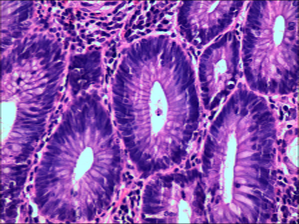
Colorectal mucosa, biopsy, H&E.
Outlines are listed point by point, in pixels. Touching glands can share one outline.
Diagnosis: low-grade intraepithelial neoplasia.
Epithelium:
32,0 0,0 0,50 3,50 12,38 20,37 21,31 29,25 26,19 27,10
58,33 36,32 0,59 0,223 14,223 32,151 63,76 65,50
97,51 71,57 72,99 34,174 35,201 51,217 90,218 109,207 121,183 121,152 108,112 86,92 102,81
167,35 150,36 122,50 122,61 111,81 111,109 118,134 141,177 184,158 199,121 194,68 185,51
262,97 232,94 206,134 202,171 150,181 143,195 146,216 157,223 266,223 274,202 276,139
181,34 192,44 206,43 231,22 244,0 181,0 176,9
234,30 217,37 200,57 199,79 204,105 208,109 215,107 235,84 238,33
252,0 242,40 247,82 264,92 293,93 298,89 298,0